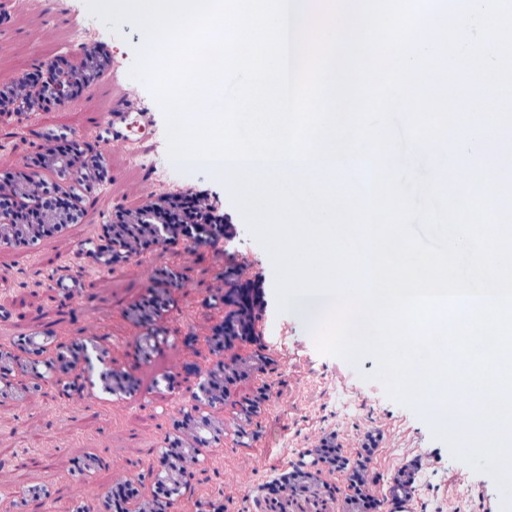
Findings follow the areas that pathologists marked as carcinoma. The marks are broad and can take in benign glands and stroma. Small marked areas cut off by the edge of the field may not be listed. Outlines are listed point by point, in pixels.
Prostate tissue from a needle core, H&E.
Diagnosis: prostatic adenocarcinoma
Gleason pattern 4: nearly all of the tissue
Pattern 4:
0,0 0,511 383,511 355,412 270,322 217,191 160,166 130,53 80,0